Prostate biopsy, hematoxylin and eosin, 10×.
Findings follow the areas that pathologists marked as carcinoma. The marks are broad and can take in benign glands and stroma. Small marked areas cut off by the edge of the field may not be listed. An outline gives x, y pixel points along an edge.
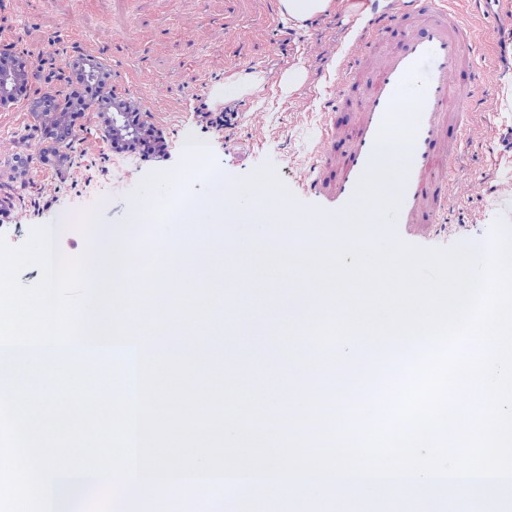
Adenocarcinoma of the prostate, Gleason pattern 3 in about 15% of the tissue.
Pattern 3:
0,53 0,112 9,105 17,111 17,127 3,159 10,176 34,178 54,164 63,183 69,183 76,173 79,139 99,141 130,163 168,163 173,157 169,138 131,113 104,61 76,53 63,81 50,89 35,80 21,52